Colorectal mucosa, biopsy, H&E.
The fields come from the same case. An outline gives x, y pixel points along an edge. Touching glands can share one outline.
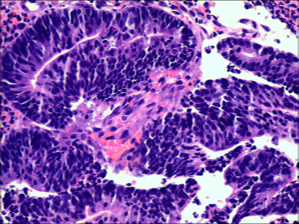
Tumor in the picture above:
(192, 32) (150, 7) (85, 6) (70, 14) (52, 9) (0, 56) (0, 92) (33, 121) (49, 119) (49, 126) (59, 128) (75, 113) (70, 104) (79, 97) (114, 100) (143, 80) (151, 65) (175, 68) (187, 61) (195, 45)
(0, 147) (0, 223) (177, 223) (199, 188) (193, 179) (126, 188) (104, 179) (90, 154) (58, 147) (49, 132) (12, 131)
(143, 126) (133, 152) (146, 174) (190, 176) (201, 168) (213, 172) (229, 165) (224, 178) (233, 192) (221, 209) (206, 207) (203, 215) (211, 221) (238, 223) (250, 214) (298, 213) (294, 182) (273, 203) (264, 203) (267, 190) (289, 172) (288, 161) (273, 149) (251, 145) (254, 136) (266, 132) (298, 145) (298, 100) (281, 88) (234, 77) (207, 80) (206, 87) (191, 96) (198, 114) (190, 109) (168, 113) (163, 124) (154, 120)
(218, 43) (219, 52) (227, 59) (298, 94) (298, 59) (290, 53) (277, 53) (246, 39) (226, 38)
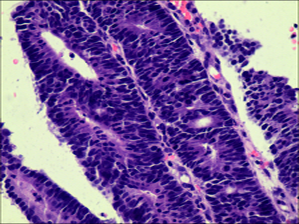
Tumor in the picture above:
(0, 123) (0, 180) (31, 223) (103, 223) (42, 174) (23, 167) (10, 154) (8, 131)
(16, 8) (48, 116) (98, 168) (127, 223) (280, 223) (205, 71) (155, 0)
(212, 24) (210, 26) (210, 34) (215, 41) (214, 46) (223, 43) (228, 44) (234, 55) (232, 63) (240, 61) (243, 65) (246, 64) (244, 56) (252, 53) (259, 46) (258, 42) (237, 38) (235, 31) (226, 30) (222, 21) (218, 25)
(251, 69) (243, 73) (249, 85) (248, 105) (272, 142) (279, 179) (298, 197) (298, 104) (294, 89) (285, 78)
Impression: colorectal adenocarcinoma.